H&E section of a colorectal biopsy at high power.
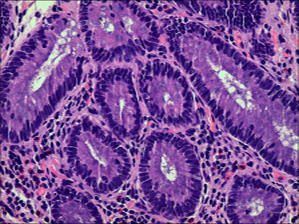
Diagnosis: low-grade dysplasia (intraepithelial neoplasia).